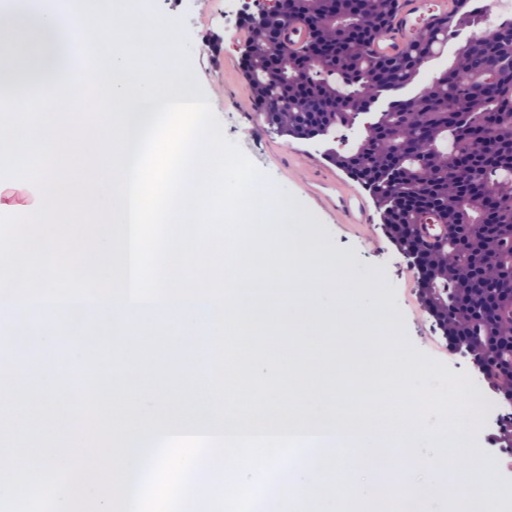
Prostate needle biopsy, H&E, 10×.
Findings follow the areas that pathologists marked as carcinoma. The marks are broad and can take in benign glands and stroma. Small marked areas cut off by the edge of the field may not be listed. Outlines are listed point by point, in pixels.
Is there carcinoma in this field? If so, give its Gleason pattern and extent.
Yes: adenocarcinoma of the prostate, Gleason pattern 4.
Pattern 4 in about 80% of the tissue.
There is a cribriform component.
Pattern 4:
257,1 252,128 337,171 438,337 511,407 511,0